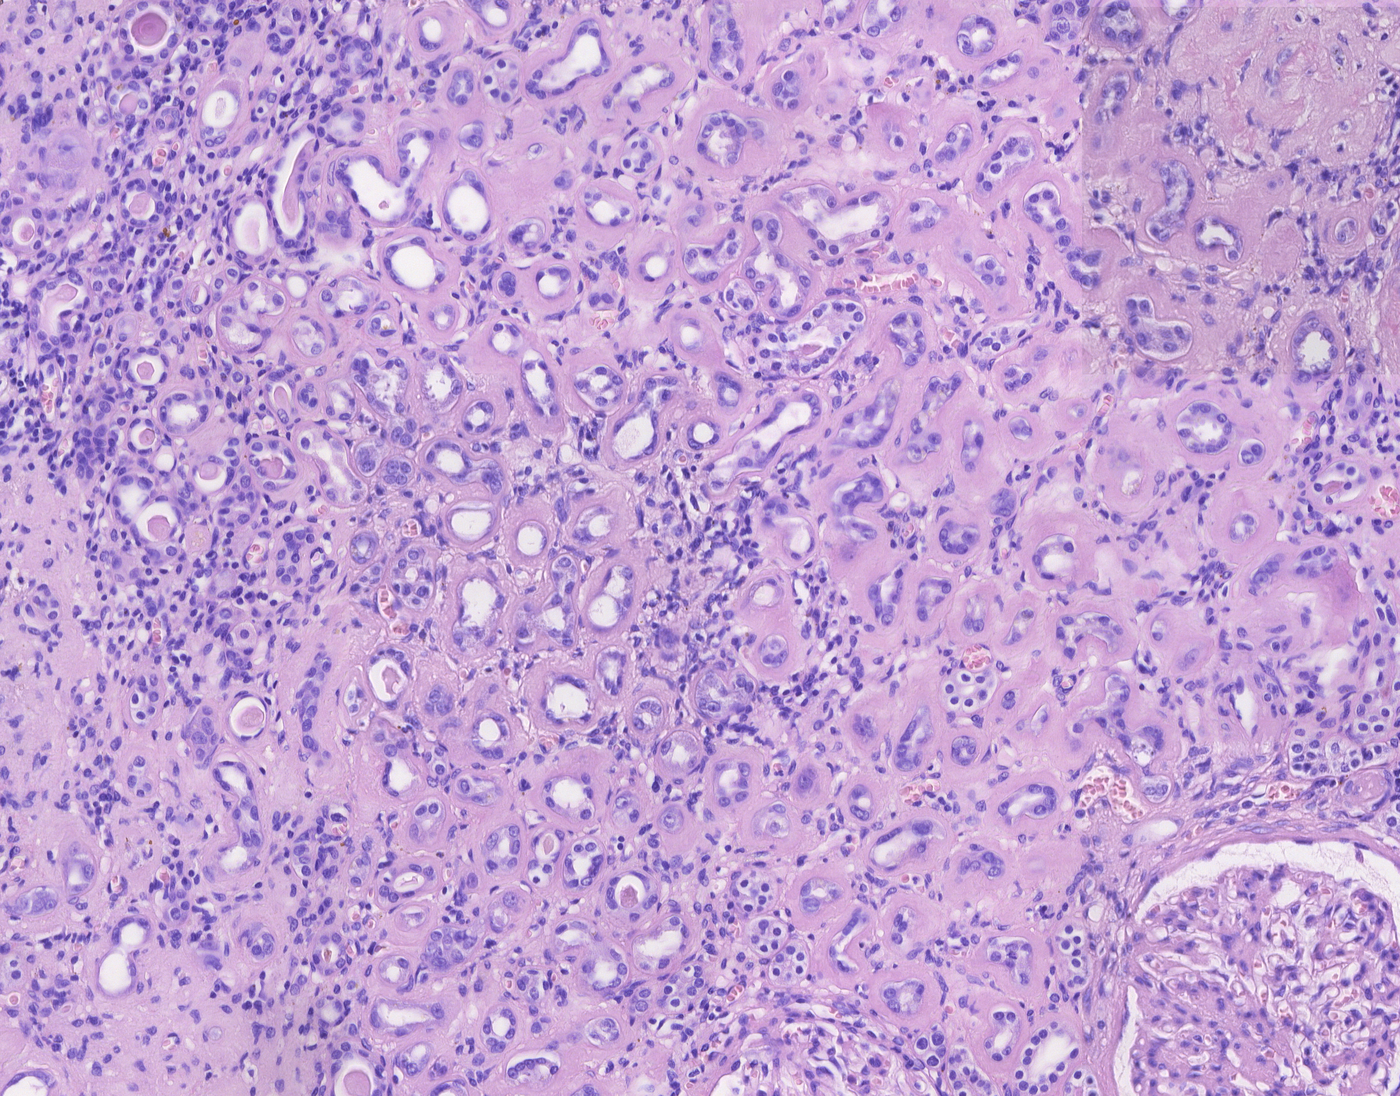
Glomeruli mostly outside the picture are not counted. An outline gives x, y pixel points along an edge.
Kidney tissue, hematoxylin and eosin stain.
2 glomeruli, none sclerosed.
Normal:
- 691,1095 951,1094 896,1032 859,1016 817,1008 750,1024 718,1055 (cut by the edge)
- 1397,840 1319,819 1173,858 1124,906 1095,1028 1102,1094 1399,1095 (cut by the edge)